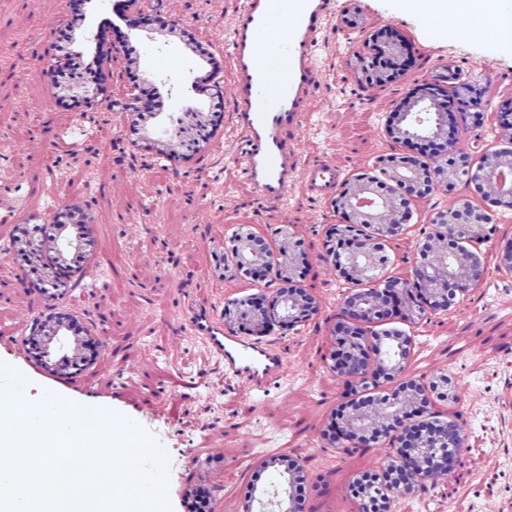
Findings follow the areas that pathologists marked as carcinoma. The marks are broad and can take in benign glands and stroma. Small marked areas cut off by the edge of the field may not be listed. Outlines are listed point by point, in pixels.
Prostate tissue from a needle core, H&E.
Adenocarcinoma, Gleason pattern 3 in about 15% of the tissue.
Pattern 3:
449,96 428,83 397,104 380,153 351,171 332,195 339,227 328,247 314,253 308,234 277,214 235,215 224,225 223,241 245,277 210,302 210,316 224,331 290,335 329,319 376,330 410,323 429,332 454,320 440,316 402,275 404,243 434,205 436,168 462,143 463,124
299,462 291,457 269,457 255,468 245,490 245,511 305,511 309,490
506,146 484,152 470,167 470,183 476,199 497,214 511,212 511,149